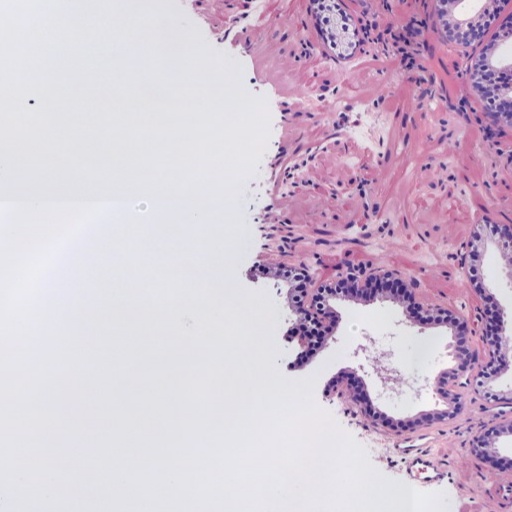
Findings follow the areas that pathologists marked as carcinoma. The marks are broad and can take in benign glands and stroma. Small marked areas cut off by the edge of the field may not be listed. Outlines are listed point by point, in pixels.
Prostate biopsy, hematoxylin and eosin, 10×.
Benign prostatic tissue; no carcinoma.